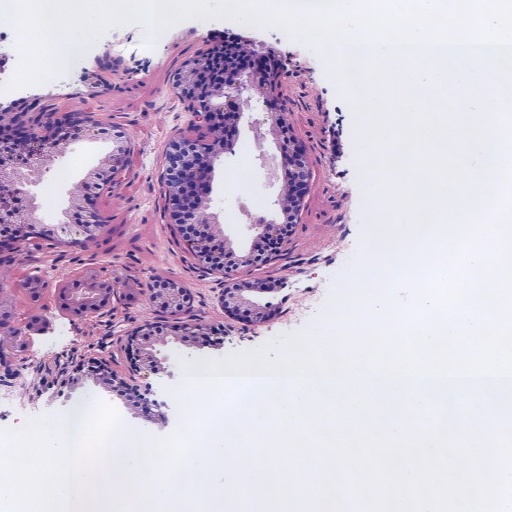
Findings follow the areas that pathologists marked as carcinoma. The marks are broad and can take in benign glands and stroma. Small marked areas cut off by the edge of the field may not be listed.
Prostate tissue from a needle core, H&E.
Adenocarcinoma, Gleason pattern 3 in about 25% of the tissue.